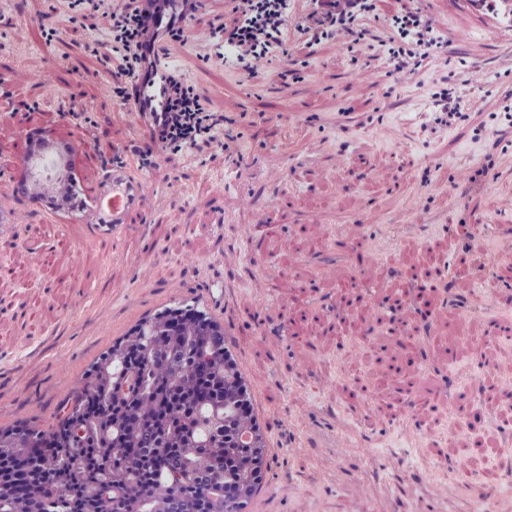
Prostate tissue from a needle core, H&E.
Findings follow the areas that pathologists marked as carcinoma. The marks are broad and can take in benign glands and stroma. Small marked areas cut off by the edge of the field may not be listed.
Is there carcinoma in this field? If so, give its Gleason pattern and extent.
Yes: adenocarcinoma of the prostate, Gleason pattern 4.
Pattern 4 in about 20% of the tissue.